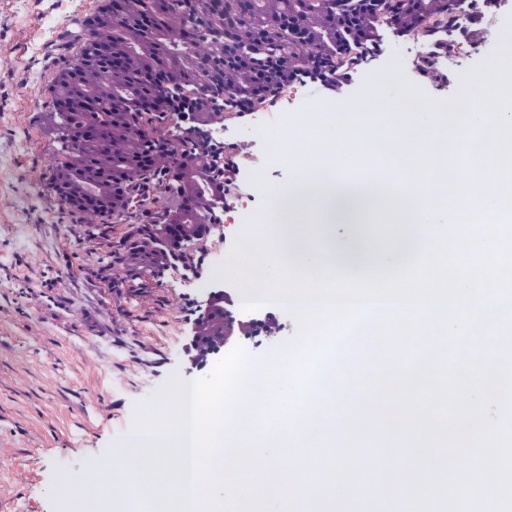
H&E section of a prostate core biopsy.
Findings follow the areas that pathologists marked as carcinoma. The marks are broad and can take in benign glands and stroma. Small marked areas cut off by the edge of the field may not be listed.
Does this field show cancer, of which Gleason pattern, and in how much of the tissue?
Yes: prostatic adenocarcinoma, Gleason pattern 4.
Pattern 4 in about 45% of the tissue.
Cribriform glands are present.